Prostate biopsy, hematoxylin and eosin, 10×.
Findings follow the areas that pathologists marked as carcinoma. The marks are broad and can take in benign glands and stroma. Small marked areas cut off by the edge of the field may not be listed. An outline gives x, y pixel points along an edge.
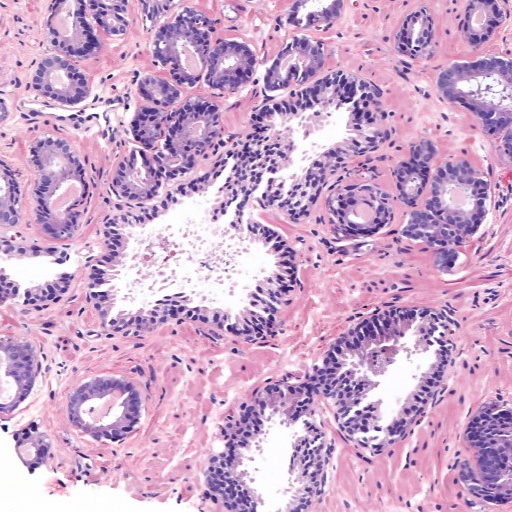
Adenocarcinoma of the prostate, Gleason pattern 3 in about 25% of the tissue.
Pattern 3:
(0, 339) (0, 416) (40, 392) (53, 396) (61, 403) (68, 418) (90, 438) (117, 441) (138, 430) (147, 414) (147, 398) (136, 381) (117, 371) (100, 371) (72, 391) (58, 396) (44, 387) (39, 378) (40, 356) (36, 344) (26, 338)
(0, 98) (0, 227) (26, 227) (33, 210) (32, 191) (39, 227) (52, 240) (63, 242) (96, 206) (99, 180) (63, 134) (17, 125) (6, 109) (13, 96)
(52, 0) (46, 24) (46, 39) (50, 51) (39, 59) (34, 68) (32, 84) (26, 93) (22, 94) (36, 94) (60, 103) (79, 105) (110, 89) (124, 88) (138, 94) (138, 106) (143, 103) (158, 106) (175, 103) (178, 93) (169, 80) (160, 78) (159, 74) (145, 68) (89, 72) (83, 67) (105, 40) (122, 39) (132, 32) (130, 24) (133, 19) (141, 29) (149, 29) (175, 3) (182, 0)
(130, 142) (116, 170) (113, 194) (124, 206) (135, 208) (159, 196) (169, 179) (164, 168) (143, 150) (133, 147)
(153, 32) (164, 71) (186, 92) (167, 141) (173, 159) (181, 161) (279, 93) (383, 51) (408, 56) (438, 45) (445, 58) (437, 82) (442, 103) (459, 114) (482, 114) (503, 125) (507, 136) (500, 149) (485, 133) (472, 136) (465, 148) (471, 160) (453, 159) (431, 170) (437, 139) (424, 133) (408, 154) (390, 160) (387, 179) (413, 211) (429, 204) (449, 227) (472, 236) (483, 231) (497, 173) (471, 164) (487, 161) (499, 149) (511, 161) (511, 0) (322, 0) (321, 5) (292, 0) (283, 40) (269, 57) (250, 41) (214, 43) (215, 21) (199, 7) (184, 9)